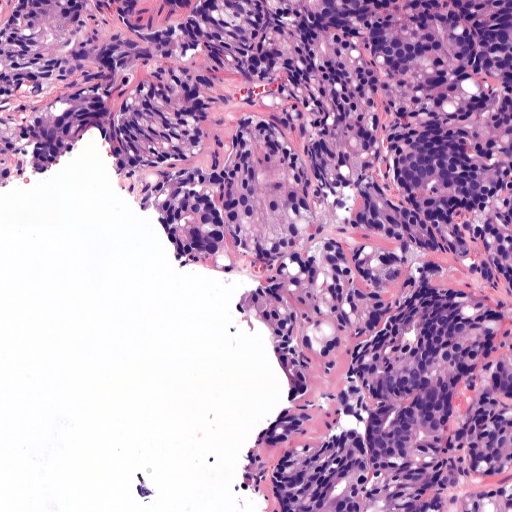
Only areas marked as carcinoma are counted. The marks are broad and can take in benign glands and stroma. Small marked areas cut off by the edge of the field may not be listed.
Prostate needle biopsy, H&E, 10×.
Adenocarcinoma of the prostate, Gleason pattern 4 in about 35% of the tissue.
Cribriform pattern: absent.